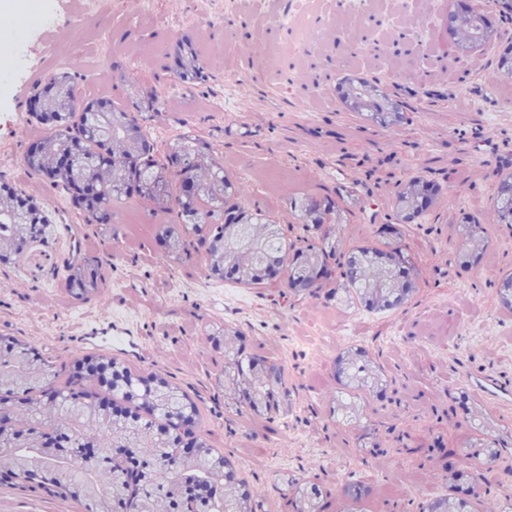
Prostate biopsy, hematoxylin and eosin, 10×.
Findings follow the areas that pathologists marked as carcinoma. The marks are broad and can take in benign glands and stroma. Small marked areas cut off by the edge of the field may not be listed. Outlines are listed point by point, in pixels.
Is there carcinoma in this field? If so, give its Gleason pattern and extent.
Yes: adenocarcinoma, Gleason pattern 4.
Pattern 4 in about 45% of the tissue.
Pattern 4:
(0, 327) (1, 490) (64, 511) (254, 511) (249, 477) (198, 429) (183, 388) (113, 354) (64, 362)
(0, 176) (0, 260) (16, 259) (31, 247) (46, 247) (67, 270) (67, 294) (88, 312) (107, 305) (121, 284) (110, 250) (121, 250) (130, 243) (106, 200) (119, 193) (134, 194) (162, 213) (179, 214) (156, 233) (156, 247) (164, 262) (179, 262) (194, 243) (203, 252) (209, 280) (230, 291) (269, 283) (286, 265) (285, 283) (295, 296) (309, 293) (331, 274) (319, 296) (320, 304) (345, 322) (393, 317) (414, 302) (420, 281) (412, 236) (447, 252) (454, 272) (469, 283) (483, 272) (490, 254) (485, 221) (492, 220) (511, 238) (511, 168) (494, 184) (491, 208) (457, 213) (446, 238) (430, 238) (419, 227) (420, 220) (445, 193) (445, 184) (409, 175) (398, 161) (393, 134) (400, 123) (414, 120) (424, 101) (453, 100) (454, 73) (448, 73) (446, 85) (438, 91) (403, 84) (382, 89) (359, 79) (333, 81) (341, 109) (382, 140) (388, 183) (404, 187) (402, 194) (381, 209) (370, 205) (356, 188) (340, 189) (339, 193) (322, 181) (303, 186) (286, 212) (250, 209) (243, 191) (205, 145) (196, 122) (191, 131) (163, 143) (156, 141) (161, 96) (154, 81) (127, 65) (117, 70) (118, 100) (86, 101) (82, 73) (74, 67) (58, 67) (19, 101) (23, 119) (40, 132) (22, 152) (22, 159) (45, 186) (70, 198) (82, 221) (77, 230) (65, 238) (56, 234) (35, 197)
(180, 31) (172, 34) (172, 67) (183, 93) (193, 107) (195, 118) (198, 118) (203, 100) (212, 84) (204, 66) (204, 52) (200, 49) (200, 43) (189, 33)
(207, 333) (208, 346) (219, 366) (216, 370) (217, 407) (226, 422) (238, 423) (244, 410) (263, 423) (284, 417) (319, 417) (337, 430) (355, 433) (354, 444) (358, 451) (378, 461) (433, 462) (442, 470) (444, 489) (419, 511) (482, 511) (481, 503) (487, 492) (484, 471) (494, 465) (501, 448) (511, 457) (511, 433) (504, 430) (478, 402) (452, 387) (449, 388) (453, 408) (473, 433) (466, 438) (466, 455) (445, 442) (414, 437) (393, 422) (371, 419) (365, 410) (389, 402) (394, 385) (389, 370) (358, 342) (349, 342) (341, 349) (333, 385) (324, 391) (297, 386) (276, 359) (242, 352) (239, 334) (232, 323) (212, 326)
(271, 477) (276, 493) (289, 511) (375, 511) (372, 504) (373, 488) (368, 475) (349, 475) (346, 478) (348, 509) (337, 503) (337, 494) (333, 488) (306, 480) (294, 467) (277, 467)
(511, 0) (499, 0) (496, 8) (485, 15) (479, 14) (465, 1) (454, 1) (448, 5) (445, 24) (446, 41) (451, 52) (449, 71) (454, 71) (463, 59) (484, 59) (511, 84) (511, 36) (496, 43) (511, 22)